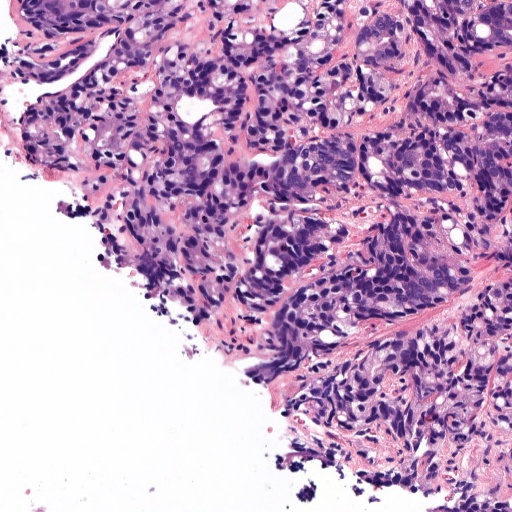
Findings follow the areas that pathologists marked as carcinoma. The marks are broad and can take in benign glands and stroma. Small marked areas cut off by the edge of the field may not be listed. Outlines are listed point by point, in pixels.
Prostate tissue from a needle core, H&E.
Adenocarcinoma of the prostate, Gleason pattern 4 in about 15% of the tissue.
Pattern 4:
24,159 45,170 70,171 89,155 125,153 134,143 137,124 134,94 125,81 131,62 157,47 188,12 239,21 271,0 16,0 19,19 49,40 83,36 103,25 128,25 114,55 65,94 31,109 19,138
511,57 463,86 426,81 403,113 365,135 357,173 370,196 394,203 451,191 475,199 511,237